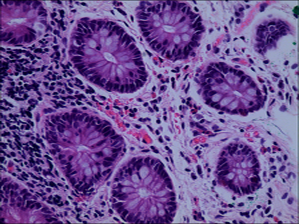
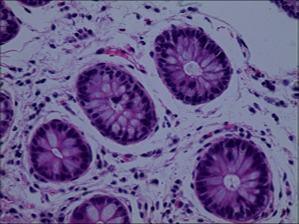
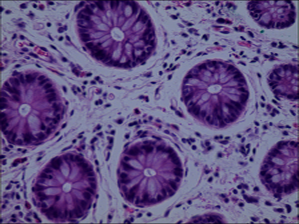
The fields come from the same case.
Endoscopic biopsy of the large bowel, hematoxylin and eosin.
Findings: bland colorectal crypts without dysplasia.